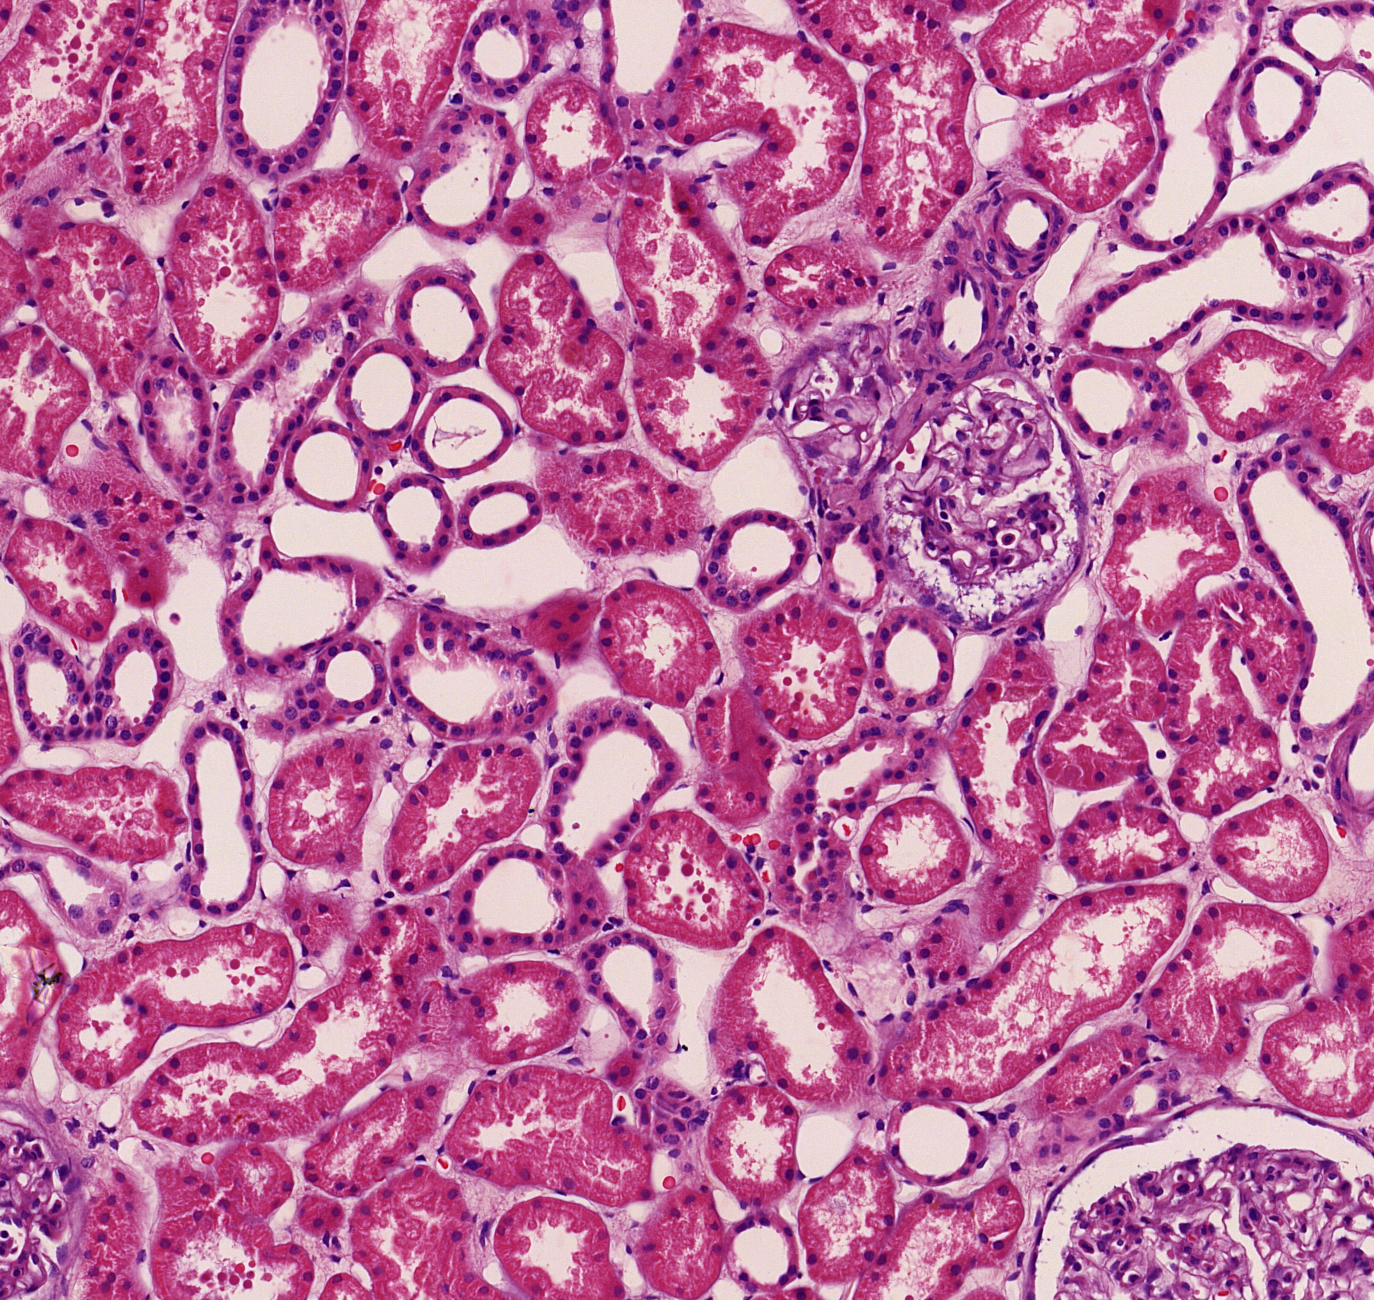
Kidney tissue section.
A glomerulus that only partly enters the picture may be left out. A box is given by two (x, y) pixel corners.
2 glomeruli, none sclerotic.
Non-sclerosed:
- (773, 330)-(1077, 630)
- (1001, 1093)-(1373, 1299) (cut by the edge)